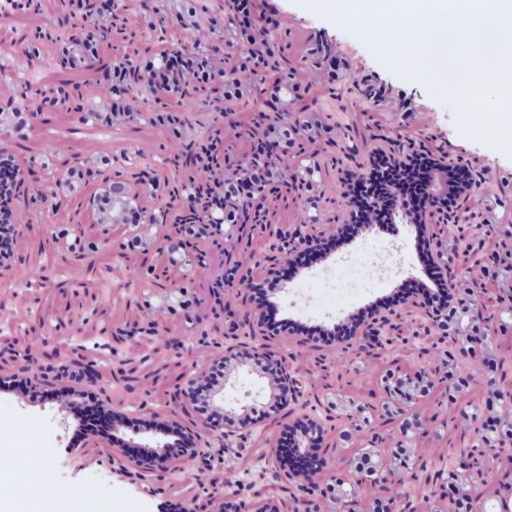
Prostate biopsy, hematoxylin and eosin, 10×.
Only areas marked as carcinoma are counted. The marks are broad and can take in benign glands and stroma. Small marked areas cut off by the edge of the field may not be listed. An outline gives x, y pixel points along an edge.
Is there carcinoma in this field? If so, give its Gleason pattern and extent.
Yes: adenocarcinoma, Gleason patterns 5 and 4.
Pattern 5 in about 10% and pattern 4 in about 10% of the tissue.
No cribriform glands.
Pattern 5:
6,70 3,81 5,95 0,102 0,137 16,144 27,144 36,139 38,131 29,119 25,96 10,70
140,0 132,7 137,25 150,34 154,46 171,51 182,70 184,80 181,101 163,112 154,111 143,119 128,103 106,101 100,107 94,105 82,108 76,114 75,124 82,129 102,129 124,135 153,132 166,143 179,148 201,148 211,140 212,131 208,122 213,114 244,101 250,96 249,87 240,80 230,78 220,59 198,51 206,39 197,2
490,324 477,328 469,376 452,349 440,348 434,356 433,380 409,366 384,366 375,394 356,389 320,393 319,401 349,422 332,436 335,445 344,449 374,428 392,423 398,464 411,471 423,465 435,445 446,441 455,464 463,467 510,450 511,363
Pattern 4:
62,162 55,186 67,214 45,228 52,258 82,275 120,271 126,292 173,327 202,327 208,309 198,286 200,269 244,230 246,219 236,203 215,193 167,218 160,206 147,200 145,187 132,172 116,168 100,176 85,160
299,500 308,511 511,511 511,486 450,495 398,465 384,441 366,439 333,462 325,447 312,467 311,502